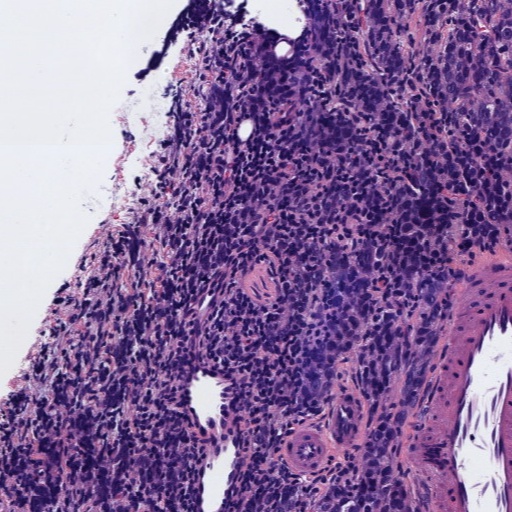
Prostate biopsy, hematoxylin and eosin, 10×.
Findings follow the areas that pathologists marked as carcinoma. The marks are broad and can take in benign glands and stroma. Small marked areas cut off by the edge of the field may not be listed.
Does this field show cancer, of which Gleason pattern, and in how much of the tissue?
Yes: adenocarcinoma of the prostate, Gleason pattern 5.
Pattern 5 in about 45% of the tissue.